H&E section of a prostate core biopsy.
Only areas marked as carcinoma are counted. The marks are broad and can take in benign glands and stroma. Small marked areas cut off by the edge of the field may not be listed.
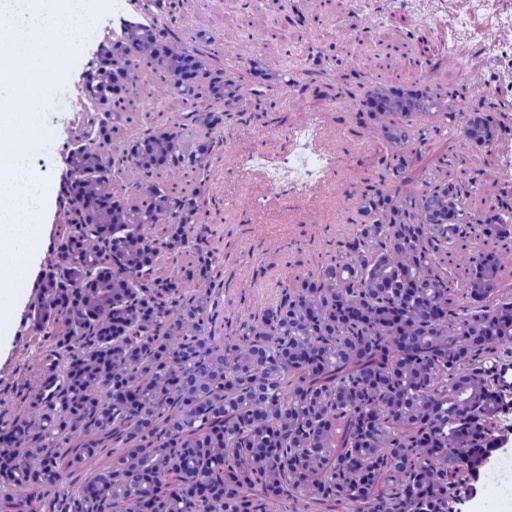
Adenocarcinoma of the prostate, Gleason pattern 4 in about 55% and pattern 5 in about 10% of the tissue.